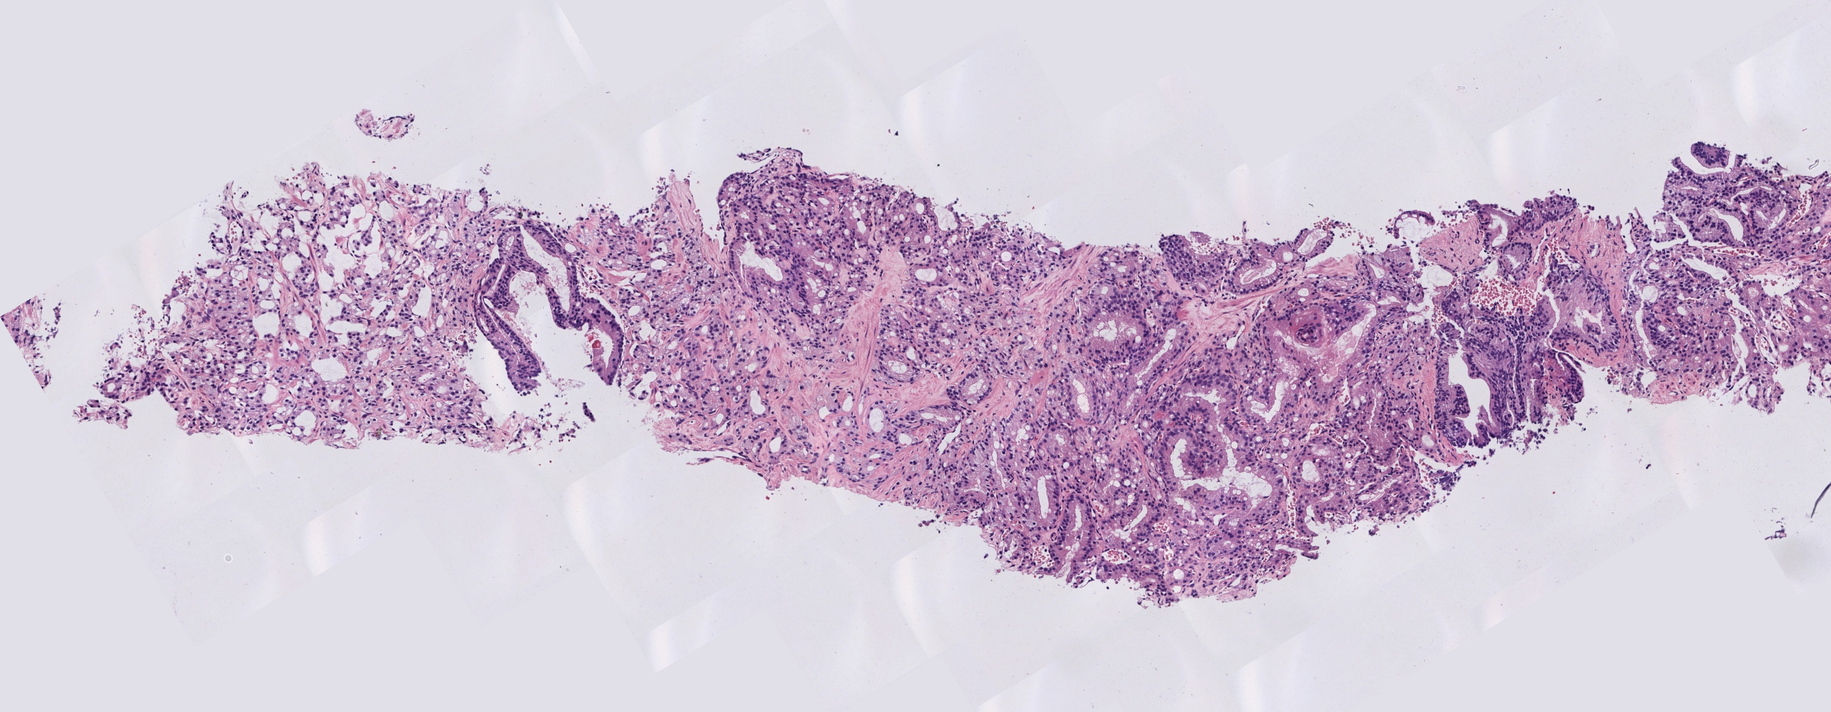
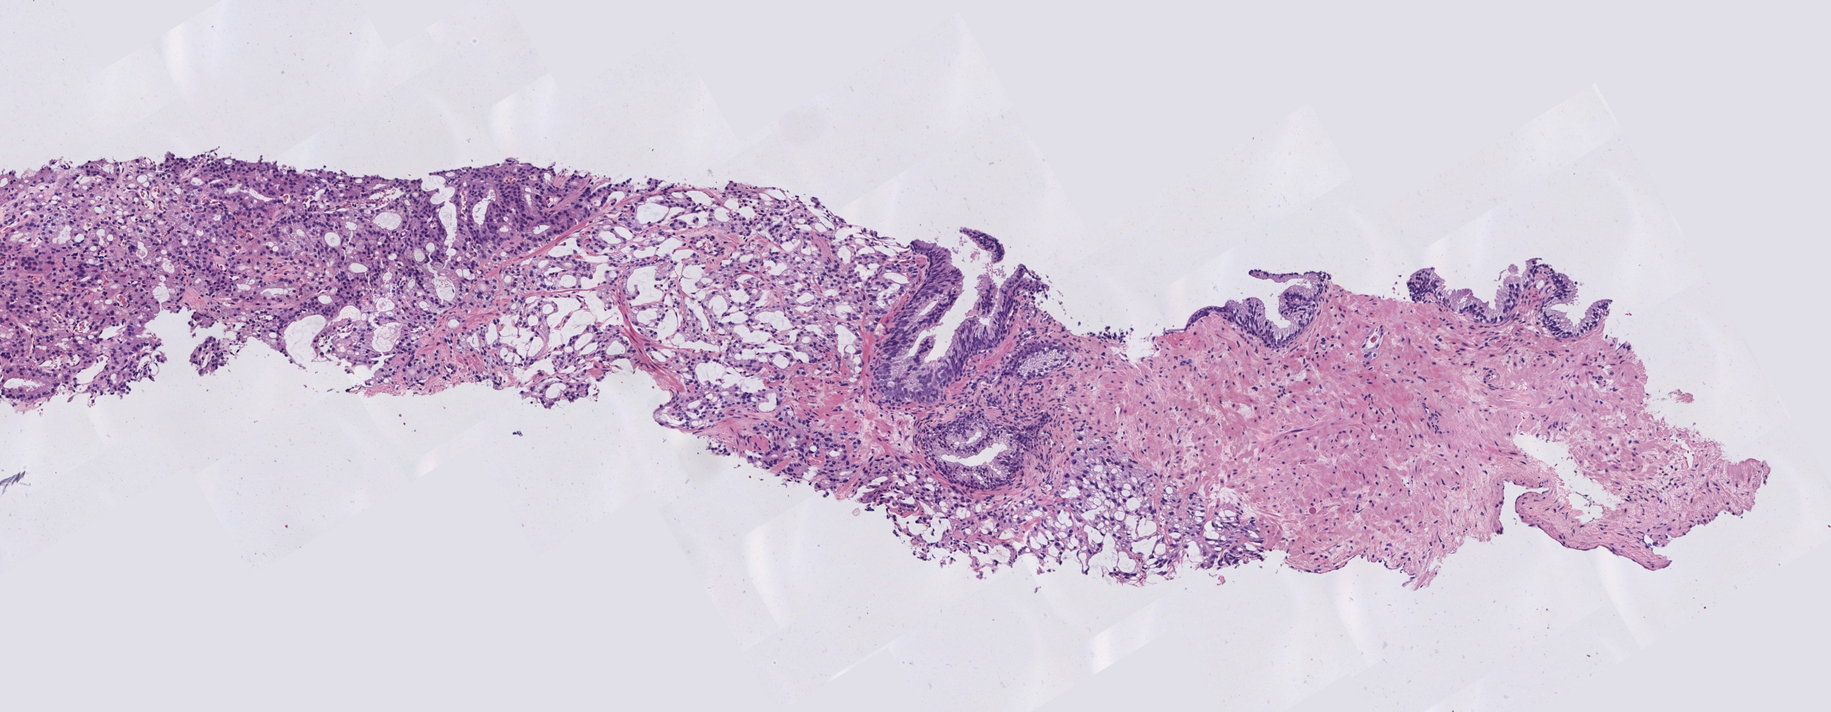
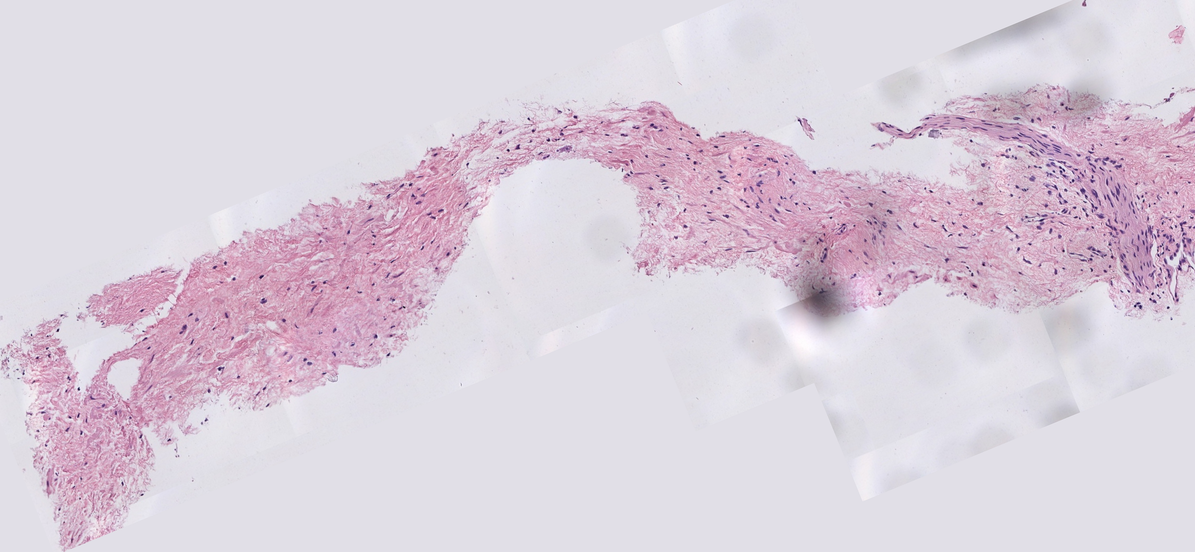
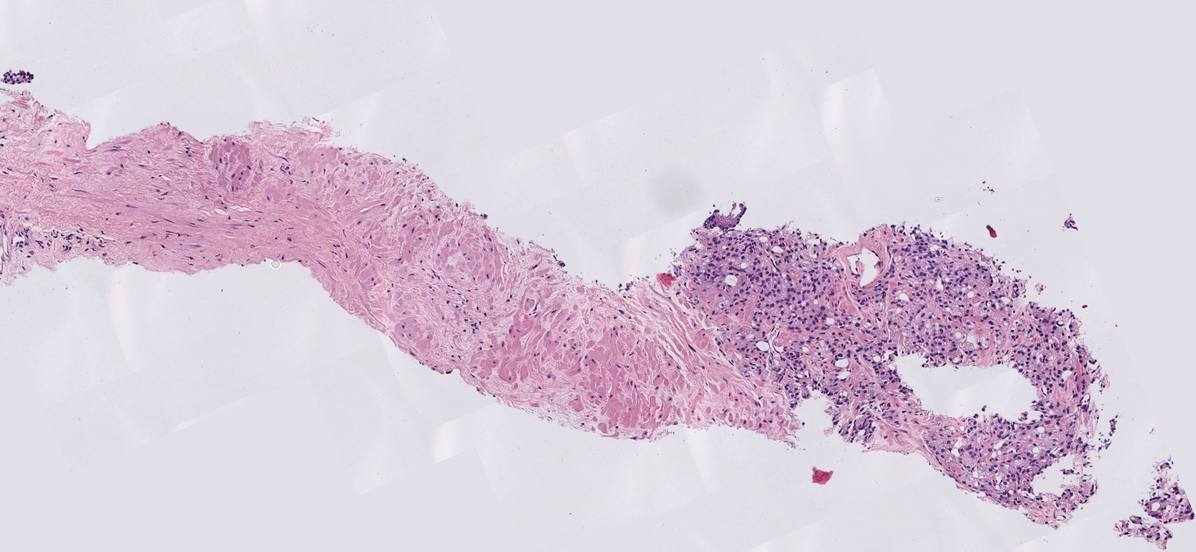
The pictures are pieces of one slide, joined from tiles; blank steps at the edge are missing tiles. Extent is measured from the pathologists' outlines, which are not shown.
Prostate needle biopsy, H&E, low power.
Adenocarcinoma of the prostate. The tumor in these pieces is Gleason pattern 4 and involves about 50% of the tissue.
The biopsy was reported as Gleason score 4+5=9, grade group 5.